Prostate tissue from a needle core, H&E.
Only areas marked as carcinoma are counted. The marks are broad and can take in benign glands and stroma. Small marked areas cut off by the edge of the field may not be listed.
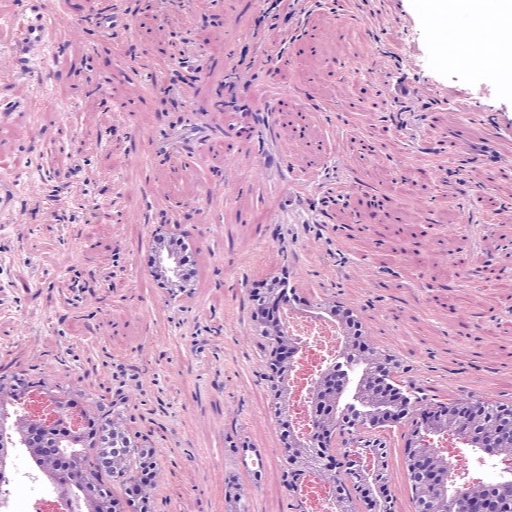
Adenocarcinoma of the prostate, Gleason pattern 4 in about 15% and pattern 3 in under 5% of the tissue.